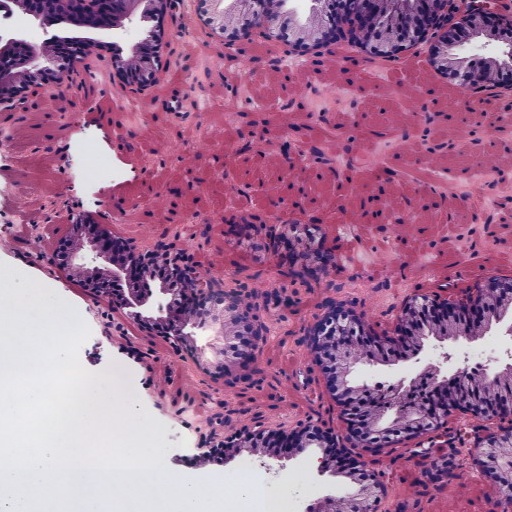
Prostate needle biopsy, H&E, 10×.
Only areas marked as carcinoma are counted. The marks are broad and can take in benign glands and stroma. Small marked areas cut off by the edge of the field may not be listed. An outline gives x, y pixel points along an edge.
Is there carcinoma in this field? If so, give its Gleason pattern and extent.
Benign prostatic tissue; no carcinoma.